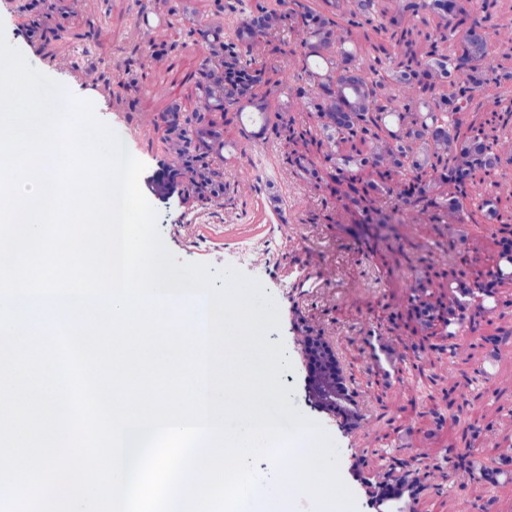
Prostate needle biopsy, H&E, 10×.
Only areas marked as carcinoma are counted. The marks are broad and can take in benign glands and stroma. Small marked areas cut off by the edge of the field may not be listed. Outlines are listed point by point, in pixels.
Adenocarcinoma, Gleason pattern 4 in nearly all of the tissue.
No cribriform glands.
Pattern 4:
20,0 103,51 200,216 255,244 380,506 511,511 511,0